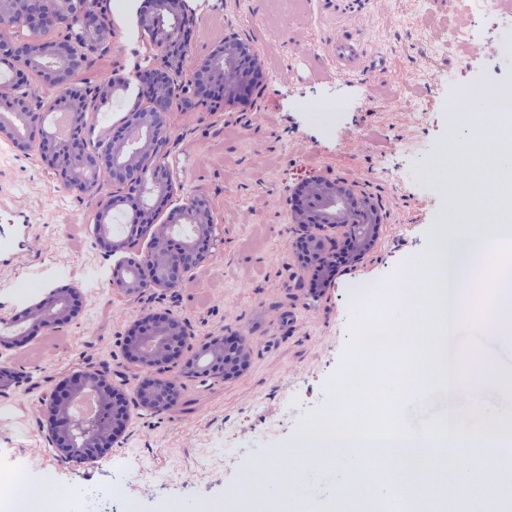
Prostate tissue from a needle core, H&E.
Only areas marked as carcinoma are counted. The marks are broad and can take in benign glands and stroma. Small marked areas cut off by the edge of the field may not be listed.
Adenocarcinoma, Gleason pattern 3 in about 55% of the tissue.